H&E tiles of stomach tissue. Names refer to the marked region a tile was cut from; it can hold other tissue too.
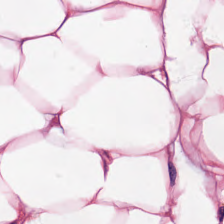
Adipose tissue.